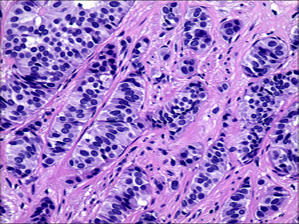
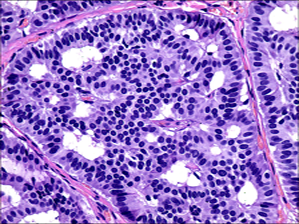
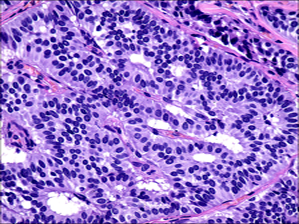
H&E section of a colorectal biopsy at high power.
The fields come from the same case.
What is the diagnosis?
Adenocarcinoma.